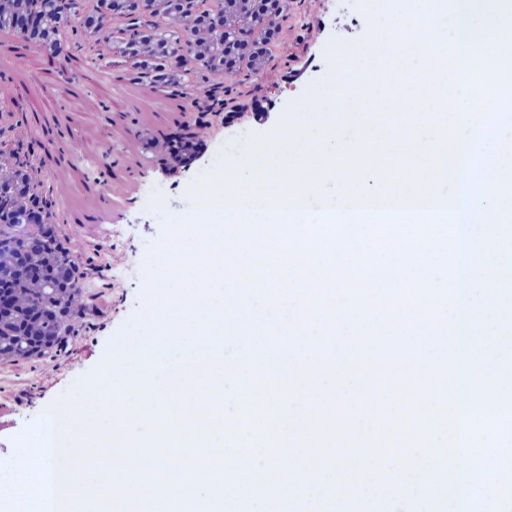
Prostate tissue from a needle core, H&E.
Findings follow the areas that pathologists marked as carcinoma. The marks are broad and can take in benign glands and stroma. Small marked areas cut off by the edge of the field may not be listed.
Adenocarcinoma of the prostate, Gleason pattern 4 in about 30% of the tissue.